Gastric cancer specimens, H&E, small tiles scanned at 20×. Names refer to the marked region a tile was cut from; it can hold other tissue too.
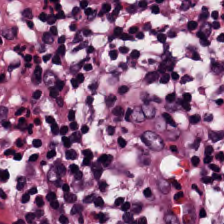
Tissue type: lymphocyte aggregate.
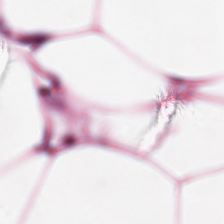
Tissue type: adipose tissue.
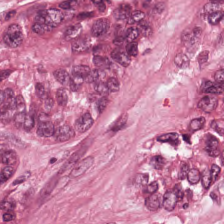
Tissue type: tumor epithelium.
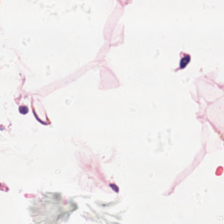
Tissue type: adipose tissue.